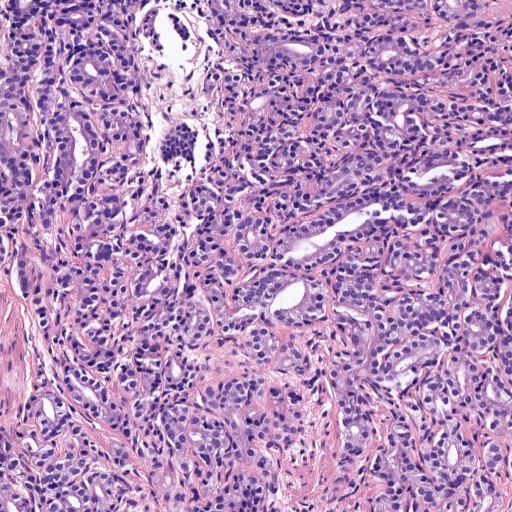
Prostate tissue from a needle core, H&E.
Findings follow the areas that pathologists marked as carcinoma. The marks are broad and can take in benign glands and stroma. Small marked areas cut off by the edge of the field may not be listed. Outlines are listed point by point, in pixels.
Adenocarcinoma, Gleason pattern 4 in about 90% of the tissue.
Pattern 4:
0,0 0,287 39,367 0,430 0,511 429,511 431,487 437,511 511,511 511,50 443,44 473,92 434,107 414,163 467,176 433,217 482,246 438,284 457,348 427,449 443,335 403,180 423,0 204,0 222,144 169,213 136,1